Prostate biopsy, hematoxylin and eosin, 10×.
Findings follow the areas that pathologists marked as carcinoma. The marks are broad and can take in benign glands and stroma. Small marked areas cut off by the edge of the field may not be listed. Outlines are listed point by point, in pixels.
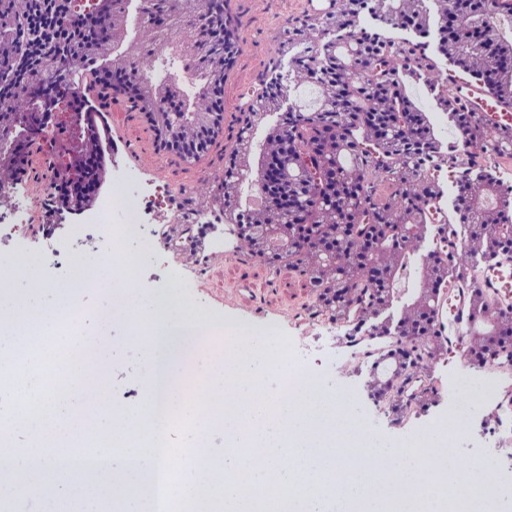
Diagnosis: adenocarcinoma of the prostate
Gleason pattern 4: about 60% of the tissue
Pattern 4:
308,0 232,121 188,269 275,269 360,343 392,418 433,410 449,366 492,370 511,445 511,0